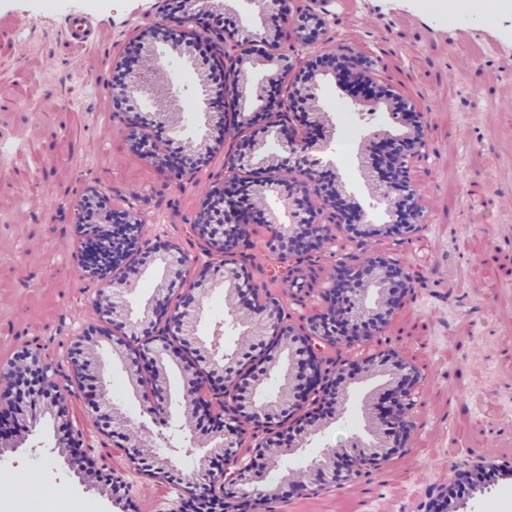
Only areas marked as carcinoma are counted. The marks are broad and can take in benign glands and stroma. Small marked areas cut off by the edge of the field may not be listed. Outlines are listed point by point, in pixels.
Prostate biopsy, hematoxylin and eosin, 10×.
No carcinoma. Benign prostate.